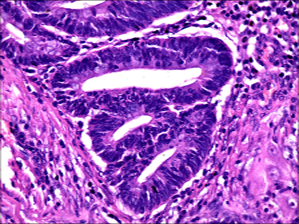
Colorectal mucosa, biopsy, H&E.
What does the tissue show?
Adenocarcinoma.